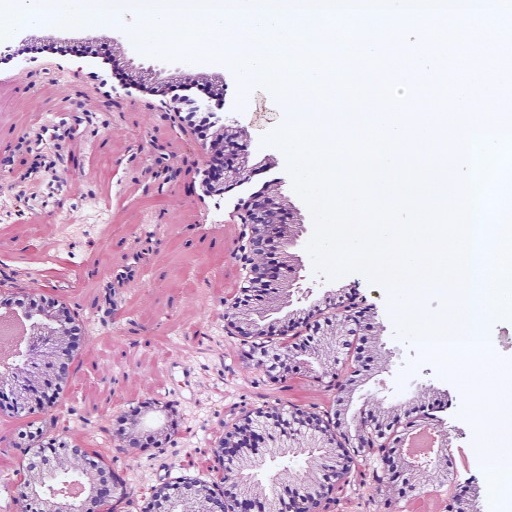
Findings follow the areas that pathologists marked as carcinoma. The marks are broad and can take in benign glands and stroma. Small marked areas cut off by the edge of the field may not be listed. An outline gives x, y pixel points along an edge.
H&E section of a prostate core biopsy.
Adenocarcinoma, Gleason pattern 3 in nearly all of the tissue.
Pattern 3:
0,43 0,511 484,511 433,370 387,399 382,293 306,283 307,217 253,152 264,93 227,116 221,70 106,32